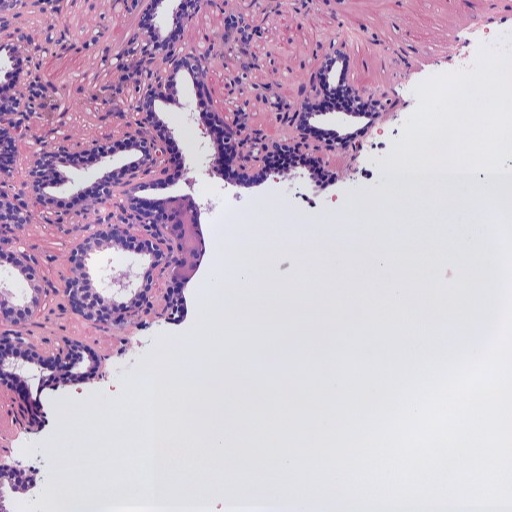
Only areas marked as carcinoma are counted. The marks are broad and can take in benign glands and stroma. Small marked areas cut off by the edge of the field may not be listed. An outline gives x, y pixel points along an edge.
Prostate tissue from a needle core, H&E.
Benign prostatic tissue; no carcinoma.